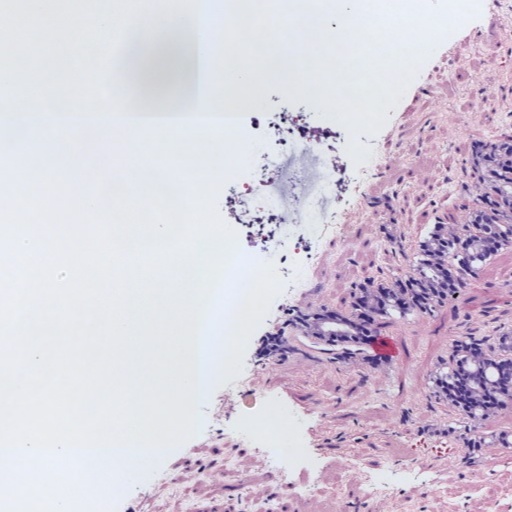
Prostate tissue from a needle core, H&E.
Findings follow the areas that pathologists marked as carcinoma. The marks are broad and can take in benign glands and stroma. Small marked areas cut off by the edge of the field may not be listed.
Adenocarcinoma of the prostate, Gleason pattern 4 in about 30% of the tissue.
Cribriform pattern: absent.